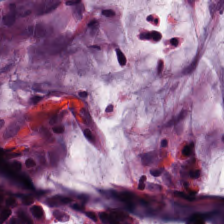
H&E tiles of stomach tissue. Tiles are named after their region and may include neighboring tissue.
Mucin.
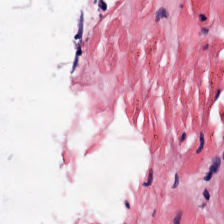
Smooth muscle.
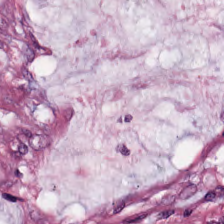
Mucin.
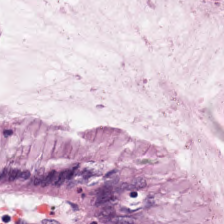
Mucin.
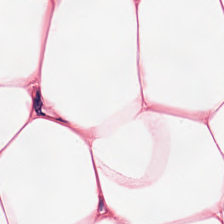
Adipose tissue.
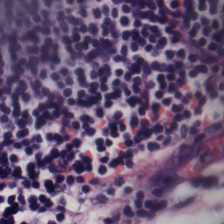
Lymphocyte aggregate.